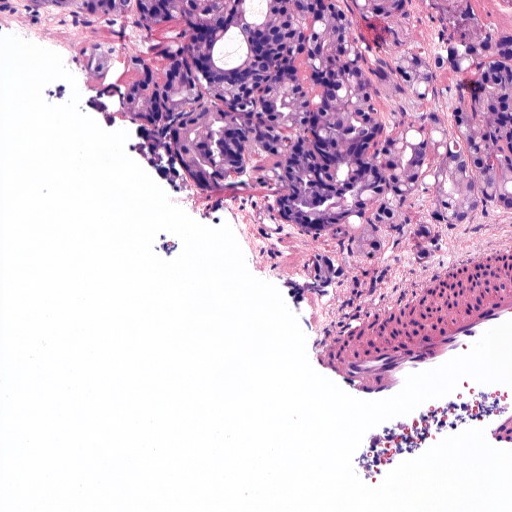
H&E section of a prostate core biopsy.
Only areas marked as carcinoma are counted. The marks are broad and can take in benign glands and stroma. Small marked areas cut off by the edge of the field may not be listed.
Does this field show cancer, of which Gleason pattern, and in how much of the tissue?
Yes: prostatic adenocarcinoma, Gleason pattern 4.
Pattern 4 in about 5% of the tissue.